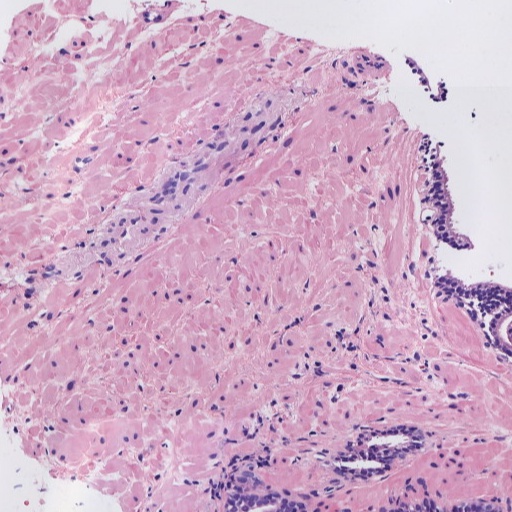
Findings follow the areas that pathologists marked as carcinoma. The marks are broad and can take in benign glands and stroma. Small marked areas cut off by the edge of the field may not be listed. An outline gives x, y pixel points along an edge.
Prostate biopsy, hematoxylin and eosin, 10×.
No carcinoma. Benign prostate.